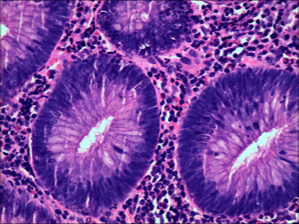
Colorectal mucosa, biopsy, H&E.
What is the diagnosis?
Low-grade dysplasia (intraepithelial neoplasia).